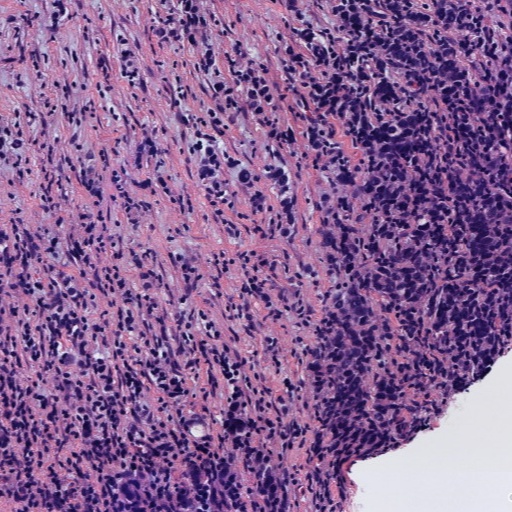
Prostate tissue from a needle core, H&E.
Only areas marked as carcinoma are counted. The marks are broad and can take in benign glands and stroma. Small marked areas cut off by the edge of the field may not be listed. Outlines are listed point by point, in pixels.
Prostatic adenocarcinoma, Gleason pattern 5 in nearly all of the tissue.
Pattern 5:
(0, 0) (20, 502) (360, 511) (357, 466) (511, 359) (511, 0)